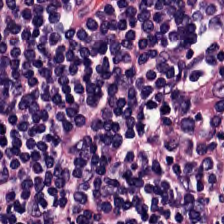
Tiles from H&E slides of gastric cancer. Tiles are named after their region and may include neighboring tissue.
Lymphocyte aggregate.
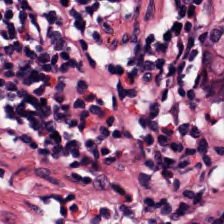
Lymphocyte aggregate.
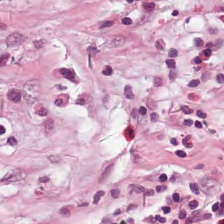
Stroma.
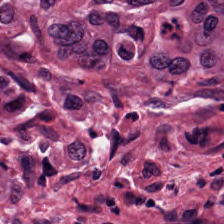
Tumor epithelium.
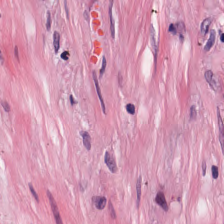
Smooth muscle.
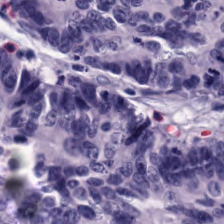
Tumor epithelium.